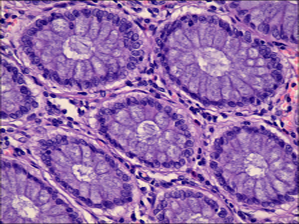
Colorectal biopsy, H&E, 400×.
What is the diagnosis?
Normal mucosa.